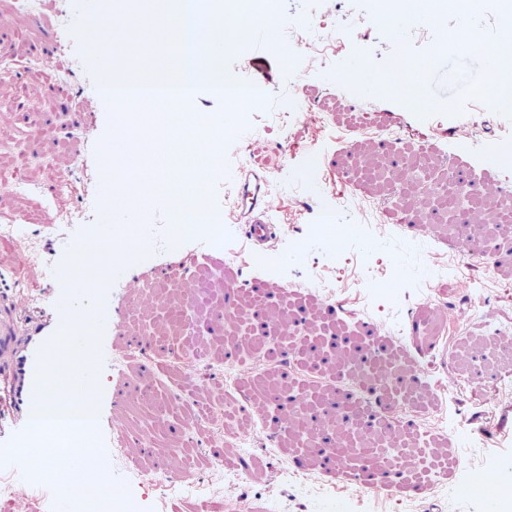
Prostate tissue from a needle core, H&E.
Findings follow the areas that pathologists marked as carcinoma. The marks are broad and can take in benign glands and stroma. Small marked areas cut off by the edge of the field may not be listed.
No carcinoma. Benign prostate.